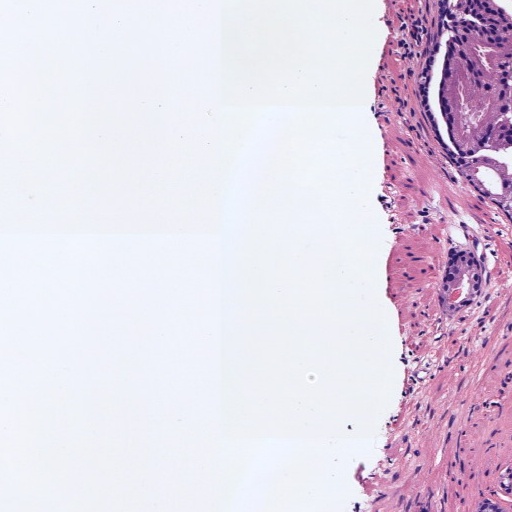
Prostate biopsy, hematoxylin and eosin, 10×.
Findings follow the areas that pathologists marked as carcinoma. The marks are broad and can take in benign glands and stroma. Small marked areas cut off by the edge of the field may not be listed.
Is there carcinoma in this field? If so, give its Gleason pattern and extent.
Yes: prostatic adenocarcinoma, Gleason patterns 4 and 3.
Pattern 4 in about 25% and pattern 3 in under 5% of the tissue.
Cribriform pattern: absent.